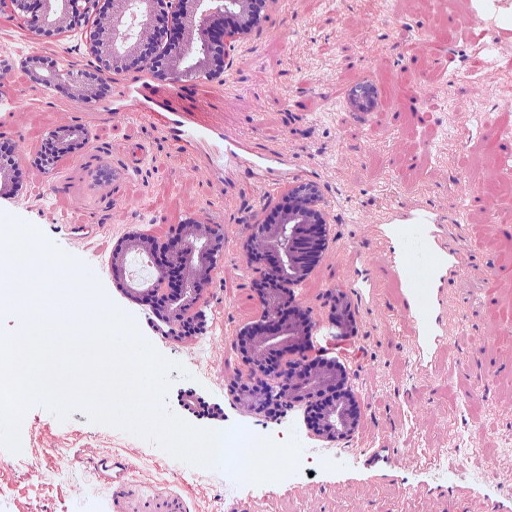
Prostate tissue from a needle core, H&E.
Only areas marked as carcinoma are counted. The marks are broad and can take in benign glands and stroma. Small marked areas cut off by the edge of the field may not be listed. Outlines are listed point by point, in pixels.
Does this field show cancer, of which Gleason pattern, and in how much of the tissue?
Yes: adenocarcinoma of the prostate, Gleason pattern 3.
Pattern 3 in about 30% of the tissue.
Pattern 3:
1,196 32,203 164,131 303,0 0,0
215,229 181,225 163,248 144,236 128,236 116,243 109,268 121,297 138,308 150,306 160,326 173,330 183,325 210,287 212,270 222,254 222,238
296,180 274,195 248,224 242,238 242,255 256,306 234,330 237,360 228,375 226,403 232,413 256,423 280,410 303,410 311,417 309,431 328,439 349,426 344,376 327,358 308,361 295,371 289,366 301,352 343,340 349,317 340,295 328,287 312,291 283,310 288,286 281,284 298,278 316,256 327,229 318,186 309,180